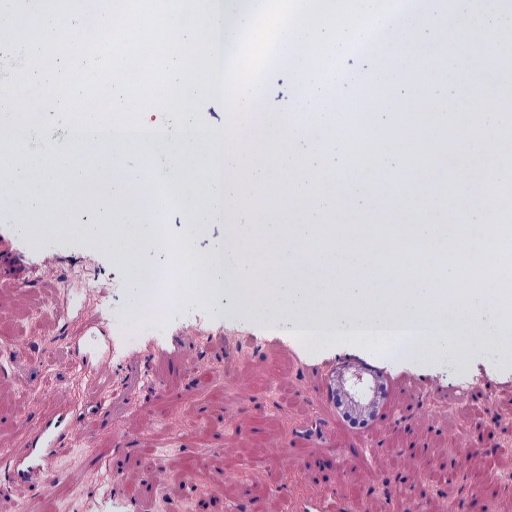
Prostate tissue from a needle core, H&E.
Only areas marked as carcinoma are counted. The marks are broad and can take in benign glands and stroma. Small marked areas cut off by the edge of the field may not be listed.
Benign prostatic tissue; no carcinoma.